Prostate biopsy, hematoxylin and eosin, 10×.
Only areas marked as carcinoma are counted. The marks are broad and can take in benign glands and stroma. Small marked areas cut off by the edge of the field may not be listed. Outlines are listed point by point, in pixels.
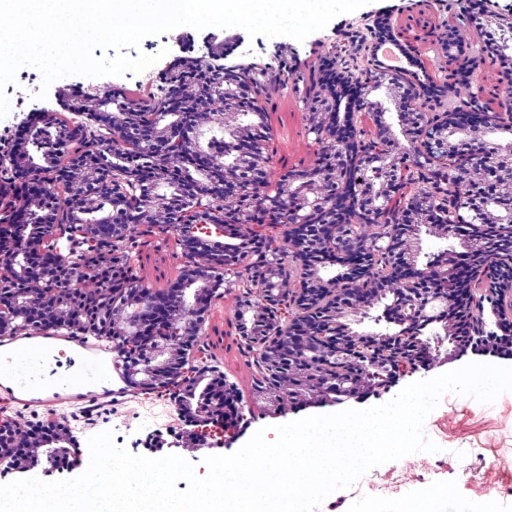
Adenocarcinoma, Gleason pattern 4 in about 85% of the tissue.
Cribriform pattern: absent.
Pattern 4:
511,0 364,14 279,71 51,95 0,137 0,341 115,339 206,437 511,345